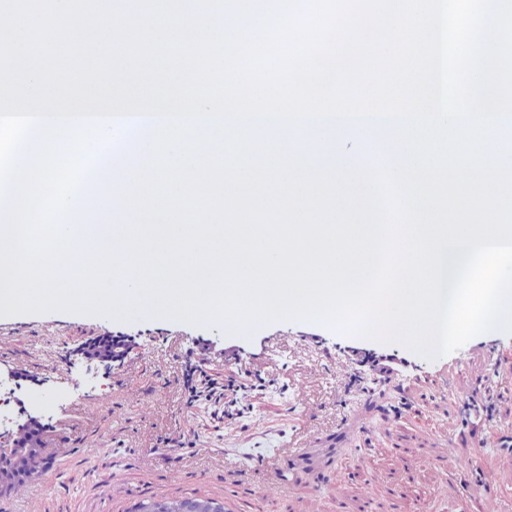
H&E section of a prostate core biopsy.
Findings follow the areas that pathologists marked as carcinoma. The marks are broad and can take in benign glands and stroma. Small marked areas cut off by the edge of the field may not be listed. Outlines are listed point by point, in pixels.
Diagnosis: prostatic adenocarcinoma
Gleason pattern 4: about 10% of the tissue
Pattern 4:
0,439 0,509 33,490 59,489 87,511 259,511 223,483 133,481 96,490 78,461 77,430 58,418 42,418